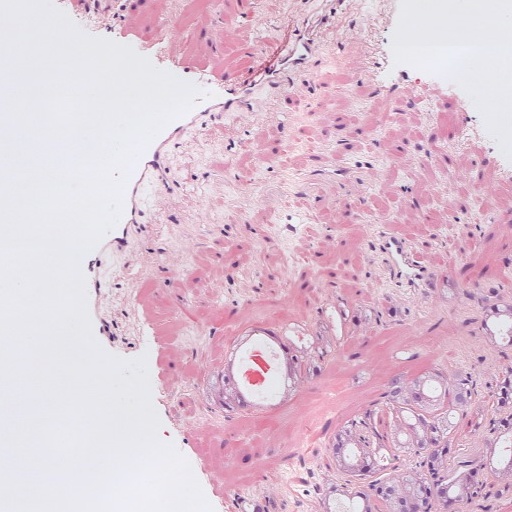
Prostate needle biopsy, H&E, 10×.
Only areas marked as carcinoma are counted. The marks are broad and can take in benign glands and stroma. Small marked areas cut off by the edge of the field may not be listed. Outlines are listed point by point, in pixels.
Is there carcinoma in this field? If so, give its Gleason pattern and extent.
Yes: adenocarcinoma, Gleason pattern 4.
Pattern 4 in about 25% of the tissue.
No cribriform glands.
Pattern 4:
511,284 485,296 436,276 420,290 384,296 368,310 331,300 275,325 249,326 218,358 212,382 197,400 198,414 230,429 246,414 270,419 315,387 333,360 353,374 349,389 356,399 369,390 383,394 327,440 322,511 335,511 335,499 357,503 358,511 511,511 511,373 499,389 488,388 485,367 455,363 447,373 426,365 377,380 376,367 362,353 381,330 454,308 479,323 493,352 511,365